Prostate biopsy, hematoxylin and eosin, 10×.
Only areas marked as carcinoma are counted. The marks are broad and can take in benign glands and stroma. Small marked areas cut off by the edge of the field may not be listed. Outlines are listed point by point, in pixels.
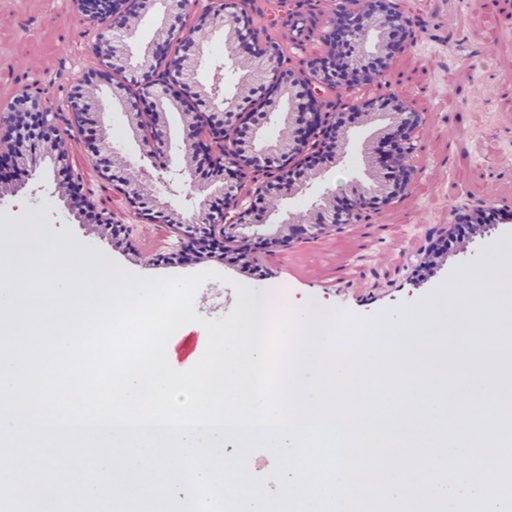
No carcinoma. Benign prostate.